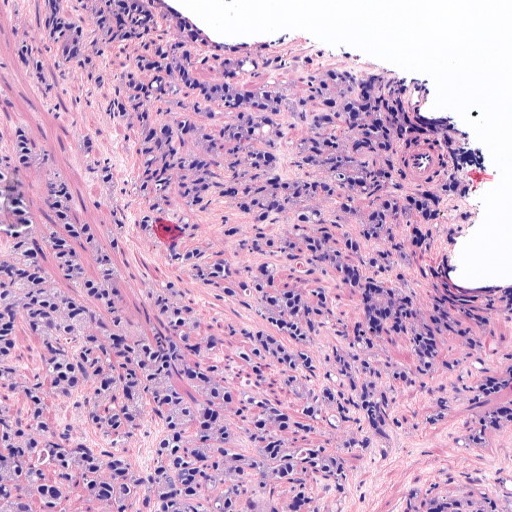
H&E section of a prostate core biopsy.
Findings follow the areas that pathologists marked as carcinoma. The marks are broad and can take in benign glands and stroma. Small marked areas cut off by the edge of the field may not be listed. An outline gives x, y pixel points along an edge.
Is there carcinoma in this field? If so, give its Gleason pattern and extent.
Yes: adenocarcinoma, Gleason pattern 5.
Pattern 5 in about 70% of the tissue.
Pattern 5:
(0, 125) (0, 511) (331, 511) (321, 409) (220, 308) (174, 295) (137, 319) (67, 186) (25, 175) (28, 128)
(72, 0) (75, 23) (59, 19) (50, 53) (61, 67) (85, 71) (99, 106) (134, 136) (147, 209) (183, 201) (214, 223) (218, 254) (193, 263) (193, 274) (320, 370) (375, 444) (392, 446) (394, 394) (373, 369) (373, 353) (398, 333) (430, 381) (449, 342) (482, 347) (488, 339) (468, 317) (421, 304) (403, 285) (436, 234) (448, 196) (387, 182) (390, 131) (360, 101) (314, 98) (288, 129) (284, 95) (250, 83) (212, 84) (153, 10) (127, 0)
(510, 489) (495, 466) (474, 460) (434, 463) (412, 473) (378, 511) (506, 511)